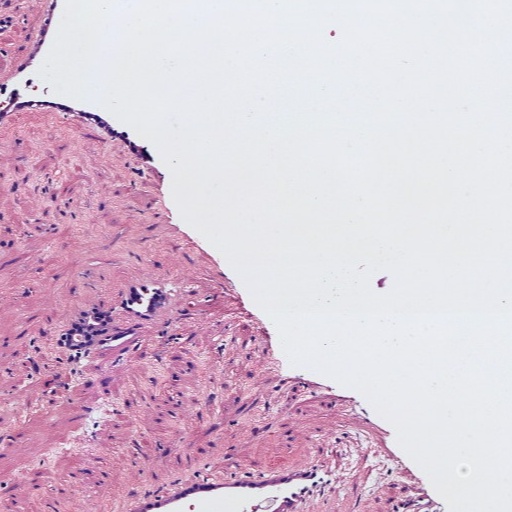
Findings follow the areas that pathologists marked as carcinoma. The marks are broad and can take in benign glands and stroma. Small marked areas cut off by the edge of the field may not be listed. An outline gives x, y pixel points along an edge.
H&E section of a prostate core biopsy.
Benign prostatic tissue; no carcinoma.